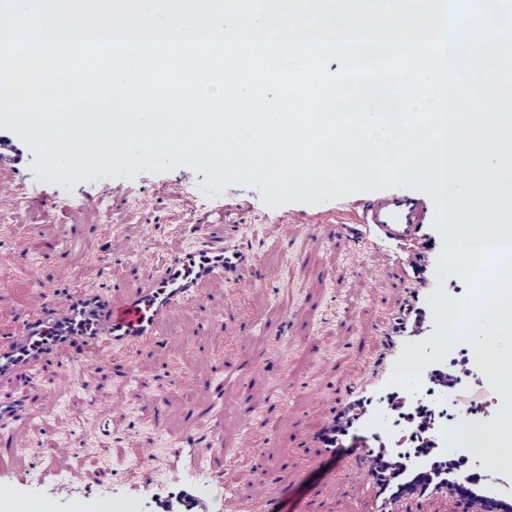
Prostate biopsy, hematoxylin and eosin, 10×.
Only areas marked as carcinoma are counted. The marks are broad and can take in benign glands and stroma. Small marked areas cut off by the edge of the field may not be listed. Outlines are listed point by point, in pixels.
No carcinoma. Benign prostate.